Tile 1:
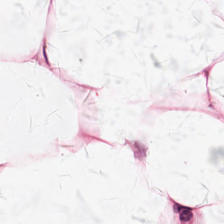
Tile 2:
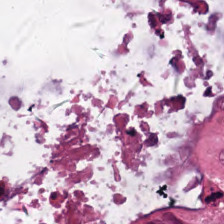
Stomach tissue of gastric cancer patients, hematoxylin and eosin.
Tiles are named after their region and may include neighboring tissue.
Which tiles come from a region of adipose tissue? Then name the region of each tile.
Tile 1.
Tile 1: adipose tissue.
Tile 2: debris.